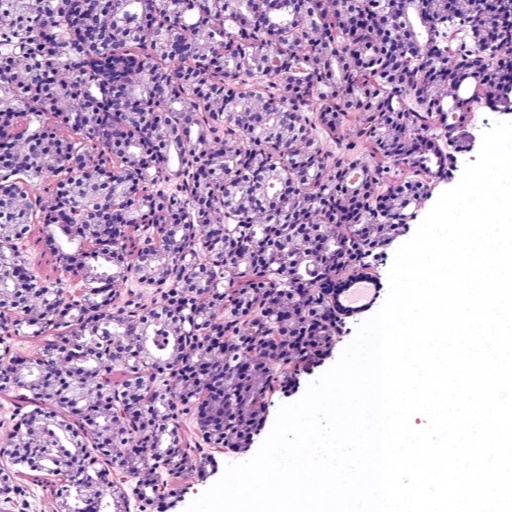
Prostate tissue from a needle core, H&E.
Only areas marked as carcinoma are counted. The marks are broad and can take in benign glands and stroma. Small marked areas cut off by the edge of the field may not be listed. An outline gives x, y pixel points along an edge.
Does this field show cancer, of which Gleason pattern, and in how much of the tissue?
Yes: adenocarcinoma, Gleason pattern 4.
Pattern 4 in nearly all of the tissue.
Cribriform pattern: absent.
Pattern 4:
511,0 0,0 0,511 147,511 290,378 511,83